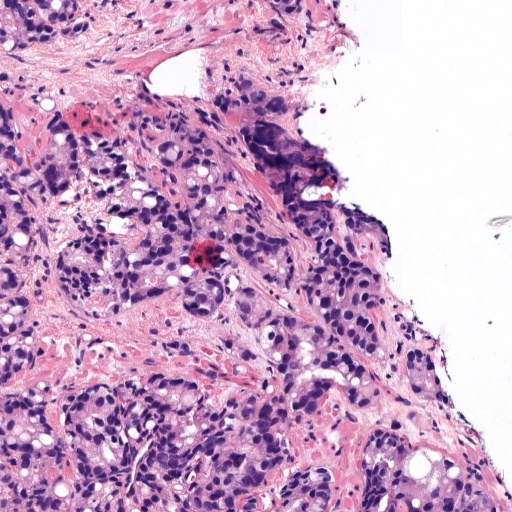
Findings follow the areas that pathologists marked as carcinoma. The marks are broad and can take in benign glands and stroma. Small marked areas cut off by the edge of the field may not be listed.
H&E section of a prostate core biopsy.
Prostatic adenocarcinoma, Gleason pattern 4 in about 25% of the tissue.
Cribriform pattern: absent.